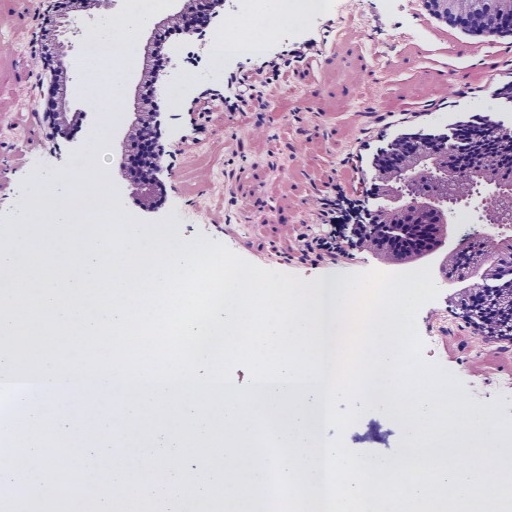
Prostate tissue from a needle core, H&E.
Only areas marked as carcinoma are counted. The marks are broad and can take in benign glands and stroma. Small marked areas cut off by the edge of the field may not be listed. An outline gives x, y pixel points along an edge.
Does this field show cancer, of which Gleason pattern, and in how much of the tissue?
No carcinoma. Benign prostate.